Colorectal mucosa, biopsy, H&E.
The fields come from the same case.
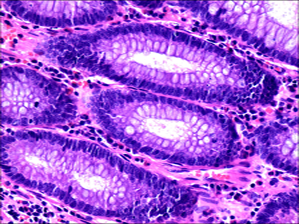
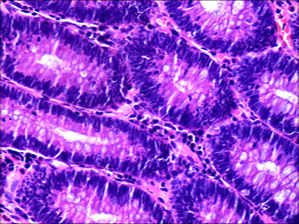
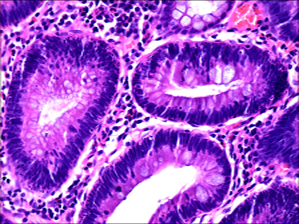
Diagnosis: low-grade dysplasia (intraepithelial neoplasia).